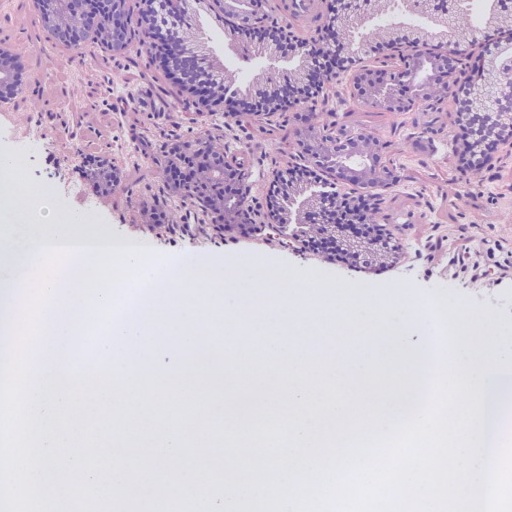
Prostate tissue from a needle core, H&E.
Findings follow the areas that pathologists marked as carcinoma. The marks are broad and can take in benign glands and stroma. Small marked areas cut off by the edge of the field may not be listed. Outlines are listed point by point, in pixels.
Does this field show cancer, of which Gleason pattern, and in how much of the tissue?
Yes: adenocarcinoma of the prostate, Gleason pattern 3.
Pattern 3 in nearly all of the tissue.
Pattern 3:
0,0 0,123 80,208 165,248 511,282 511,0